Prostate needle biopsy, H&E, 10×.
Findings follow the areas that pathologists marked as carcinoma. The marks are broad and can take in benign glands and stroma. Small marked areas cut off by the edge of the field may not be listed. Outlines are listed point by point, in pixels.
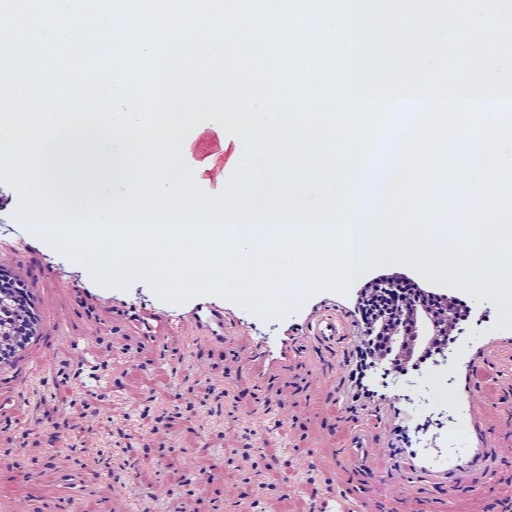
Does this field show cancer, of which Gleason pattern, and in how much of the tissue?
Benign prostatic tissue; no carcinoma.